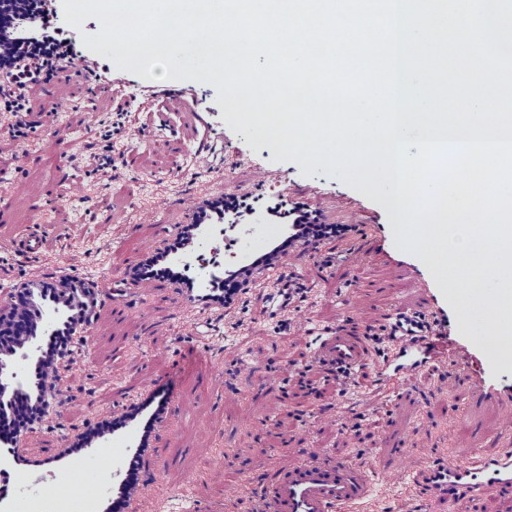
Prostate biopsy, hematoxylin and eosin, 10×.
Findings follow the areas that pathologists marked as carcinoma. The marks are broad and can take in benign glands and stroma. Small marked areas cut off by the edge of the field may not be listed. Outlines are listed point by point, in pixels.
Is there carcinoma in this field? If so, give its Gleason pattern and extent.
Benign prostatic tissue; no carcinoma.